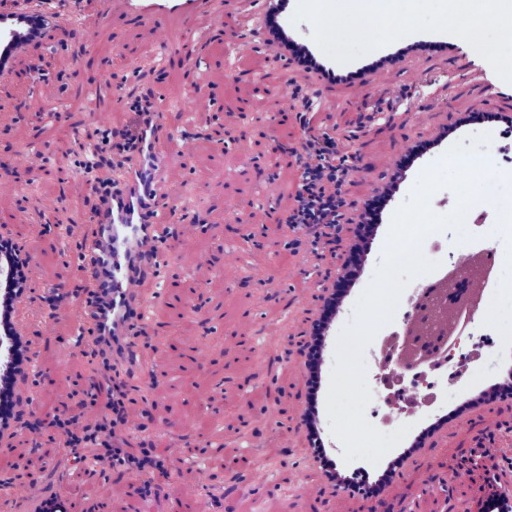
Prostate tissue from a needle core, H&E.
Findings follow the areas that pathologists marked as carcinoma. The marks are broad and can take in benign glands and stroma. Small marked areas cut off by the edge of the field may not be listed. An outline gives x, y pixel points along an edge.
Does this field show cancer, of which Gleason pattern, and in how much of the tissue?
Benign prostatic tissue; no carcinoma.